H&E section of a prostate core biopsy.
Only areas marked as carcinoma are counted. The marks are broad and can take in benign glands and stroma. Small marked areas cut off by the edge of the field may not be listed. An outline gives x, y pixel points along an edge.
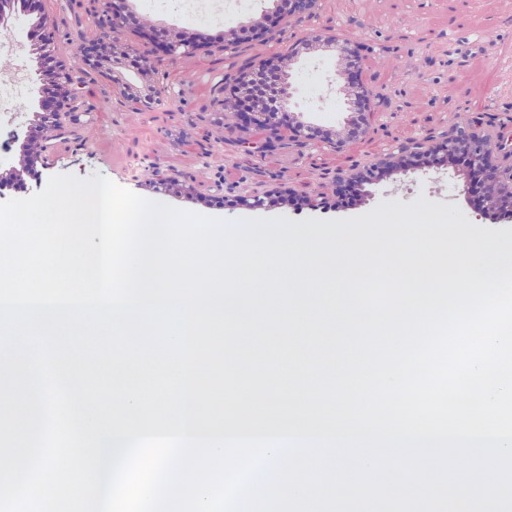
Benign prostatic tissue; no carcinoma.